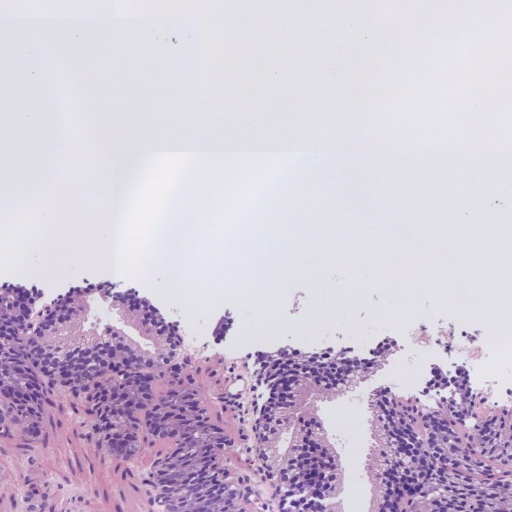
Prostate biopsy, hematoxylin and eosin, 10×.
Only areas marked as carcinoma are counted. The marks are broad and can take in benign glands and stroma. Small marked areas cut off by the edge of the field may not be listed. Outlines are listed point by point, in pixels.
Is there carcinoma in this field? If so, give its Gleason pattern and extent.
Yes: adenocarcinoma, Gleason pattern 4.
Pattern 4 in about 75% of the tissue.
Pattern 4:
0,286 0,463 21,452 36,459 42,511 44,479 45,511 91,511 70,493 61,469 60,417 79,426 147,511 254,511 240,483 240,433 186,375 194,352 173,320 100,281 74,283 54,299
265,348 249,371 249,425 257,455 286,511 339,511 339,465 319,432 316,411 363,388 381,369 381,360
511,414 483,419 476,395 466,393 429,418 408,398 386,396 369,426 367,511 511,511